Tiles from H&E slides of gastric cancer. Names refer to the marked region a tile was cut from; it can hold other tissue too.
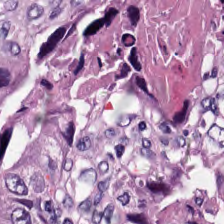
Tumor epithelium.
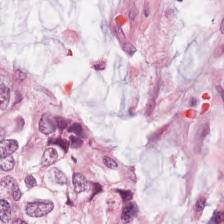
Mucin.
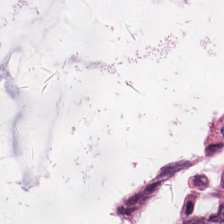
Mucin.
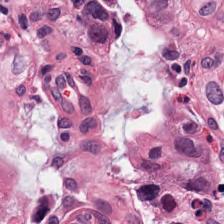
Tumor epithelium.